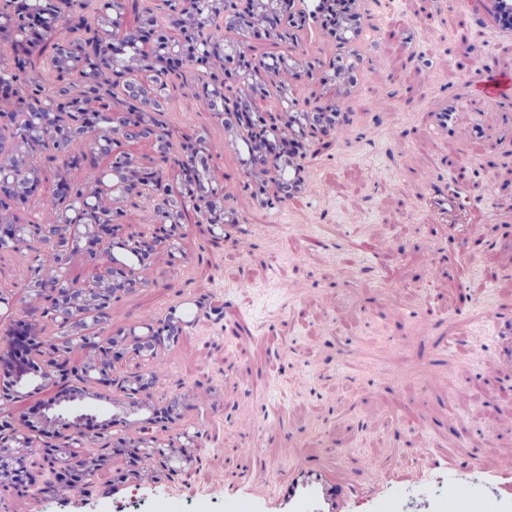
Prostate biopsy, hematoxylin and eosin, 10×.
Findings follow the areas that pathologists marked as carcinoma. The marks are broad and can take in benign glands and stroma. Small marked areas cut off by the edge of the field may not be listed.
Adenocarcinoma, Gleason pattern 4 in about 50% of the tissue.